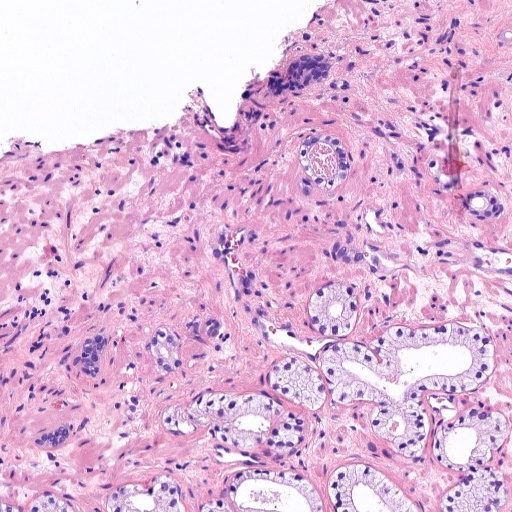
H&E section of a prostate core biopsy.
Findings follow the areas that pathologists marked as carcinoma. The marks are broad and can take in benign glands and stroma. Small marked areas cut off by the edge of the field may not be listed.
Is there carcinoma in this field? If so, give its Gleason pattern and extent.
Yes: adenocarcinoma, Gleason pattern 3.
Pattern 3 in about 25% of the tissue.